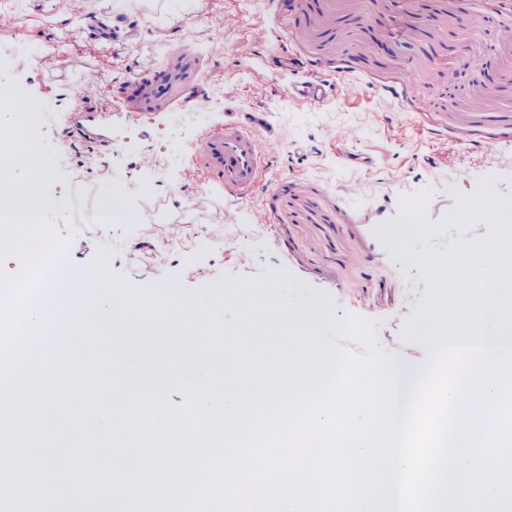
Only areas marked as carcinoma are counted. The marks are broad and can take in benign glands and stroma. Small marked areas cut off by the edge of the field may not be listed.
H&E section of a prostate core biopsy.
Benign prostatic tissue; no carcinoma.